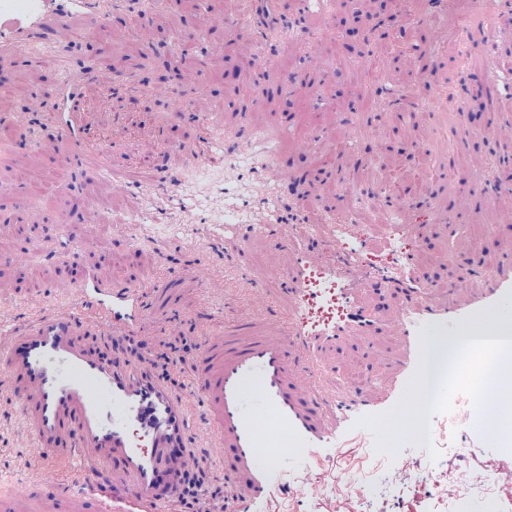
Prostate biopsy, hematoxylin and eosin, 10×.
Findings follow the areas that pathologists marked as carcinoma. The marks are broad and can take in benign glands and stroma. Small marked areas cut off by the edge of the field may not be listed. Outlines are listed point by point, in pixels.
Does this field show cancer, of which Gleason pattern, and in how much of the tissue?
No carcinoma. Benign prostate.